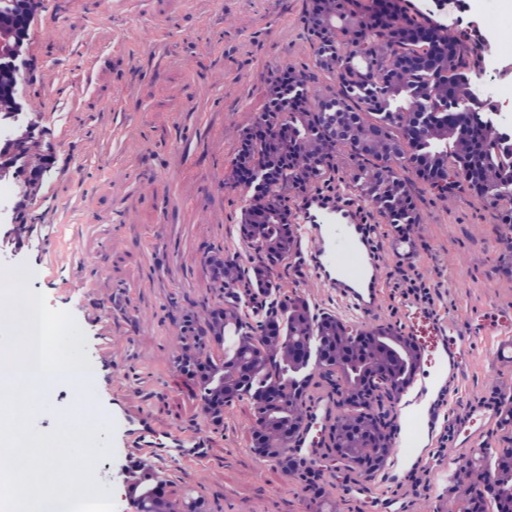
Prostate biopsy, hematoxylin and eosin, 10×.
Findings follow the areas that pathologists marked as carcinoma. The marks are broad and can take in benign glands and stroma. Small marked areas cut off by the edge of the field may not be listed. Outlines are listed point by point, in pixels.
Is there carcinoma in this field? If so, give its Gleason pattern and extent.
Yes: prostatic adenocarcinoma, Gleason pattern 4.
Pattern 4 in about 55% of the tissue.
Cribriform pattern: absent.
Pattern 4:
39,0 0,0 0,119 11,108 16,89 14,66 16,37 23,16
123,482 123,511 215,510 207,509 212,494 190,486 181,486 177,493 167,473 154,463 137,464
299,0 321,78 275,66 237,139 199,408 225,443 252,402 243,452 303,484 296,511 511,511 511,331 494,389 442,432 461,357 430,189 490,196 511,239 511,155 469,111 480,39 413,0